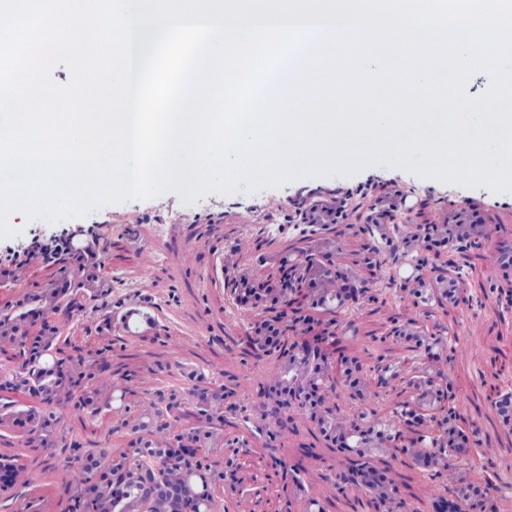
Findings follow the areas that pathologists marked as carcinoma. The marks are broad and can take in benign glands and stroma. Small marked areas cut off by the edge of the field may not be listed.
Prostate biopsy, hematoxylin and eosin, 10×.
Diagnosis: prostatic adenocarcinoma
Gleason pattern 4: about 90% of the tissue